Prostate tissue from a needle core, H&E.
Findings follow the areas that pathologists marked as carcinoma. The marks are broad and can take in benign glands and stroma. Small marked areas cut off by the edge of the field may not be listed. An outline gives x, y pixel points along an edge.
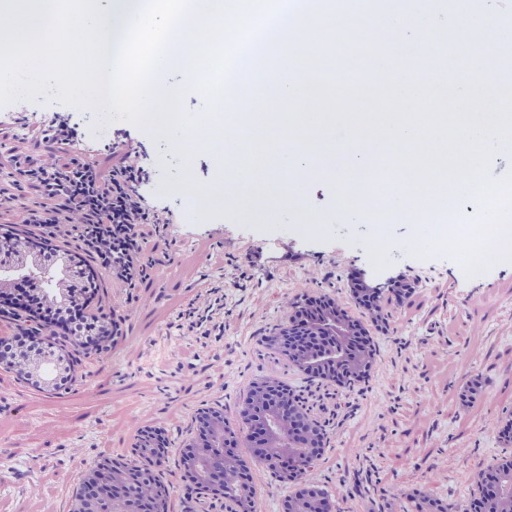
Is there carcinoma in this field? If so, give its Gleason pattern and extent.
Yes: adenocarcinoma of the prostate, Gleason patterns 4 and 5.
Pattern 4 in about 35% and pattern 5 in about 10% of the tissue.
Cribriform pattern: absent.
Pattern 4:
511,373 488,430 477,427 473,413 503,377 474,367 461,379 457,410 486,450 448,498 421,479 390,479 377,457 361,446 332,473 315,477 337,433 361,420 362,403 351,392 374,380 387,347 384,339 418,298 426,277 411,275 370,292 365,268 347,261 351,286 346,295 288,295 281,308 285,320 252,338 285,364 286,378 249,378 228,406 200,407 180,429 139,424 119,447 83,467 62,511 511,511
Pattern 5:
0,123 0,203 17,201 26,188 45,199 59,198 51,205 36,201 33,206 42,210 40,214 25,213 16,222 24,228 37,227 59,246 74,246 122,282 131,307 141,304 134,268 143,245 154,244 152,236 140,229 153,215 121,171 129,162 127,147 93,158 75,149 36,146 26,123